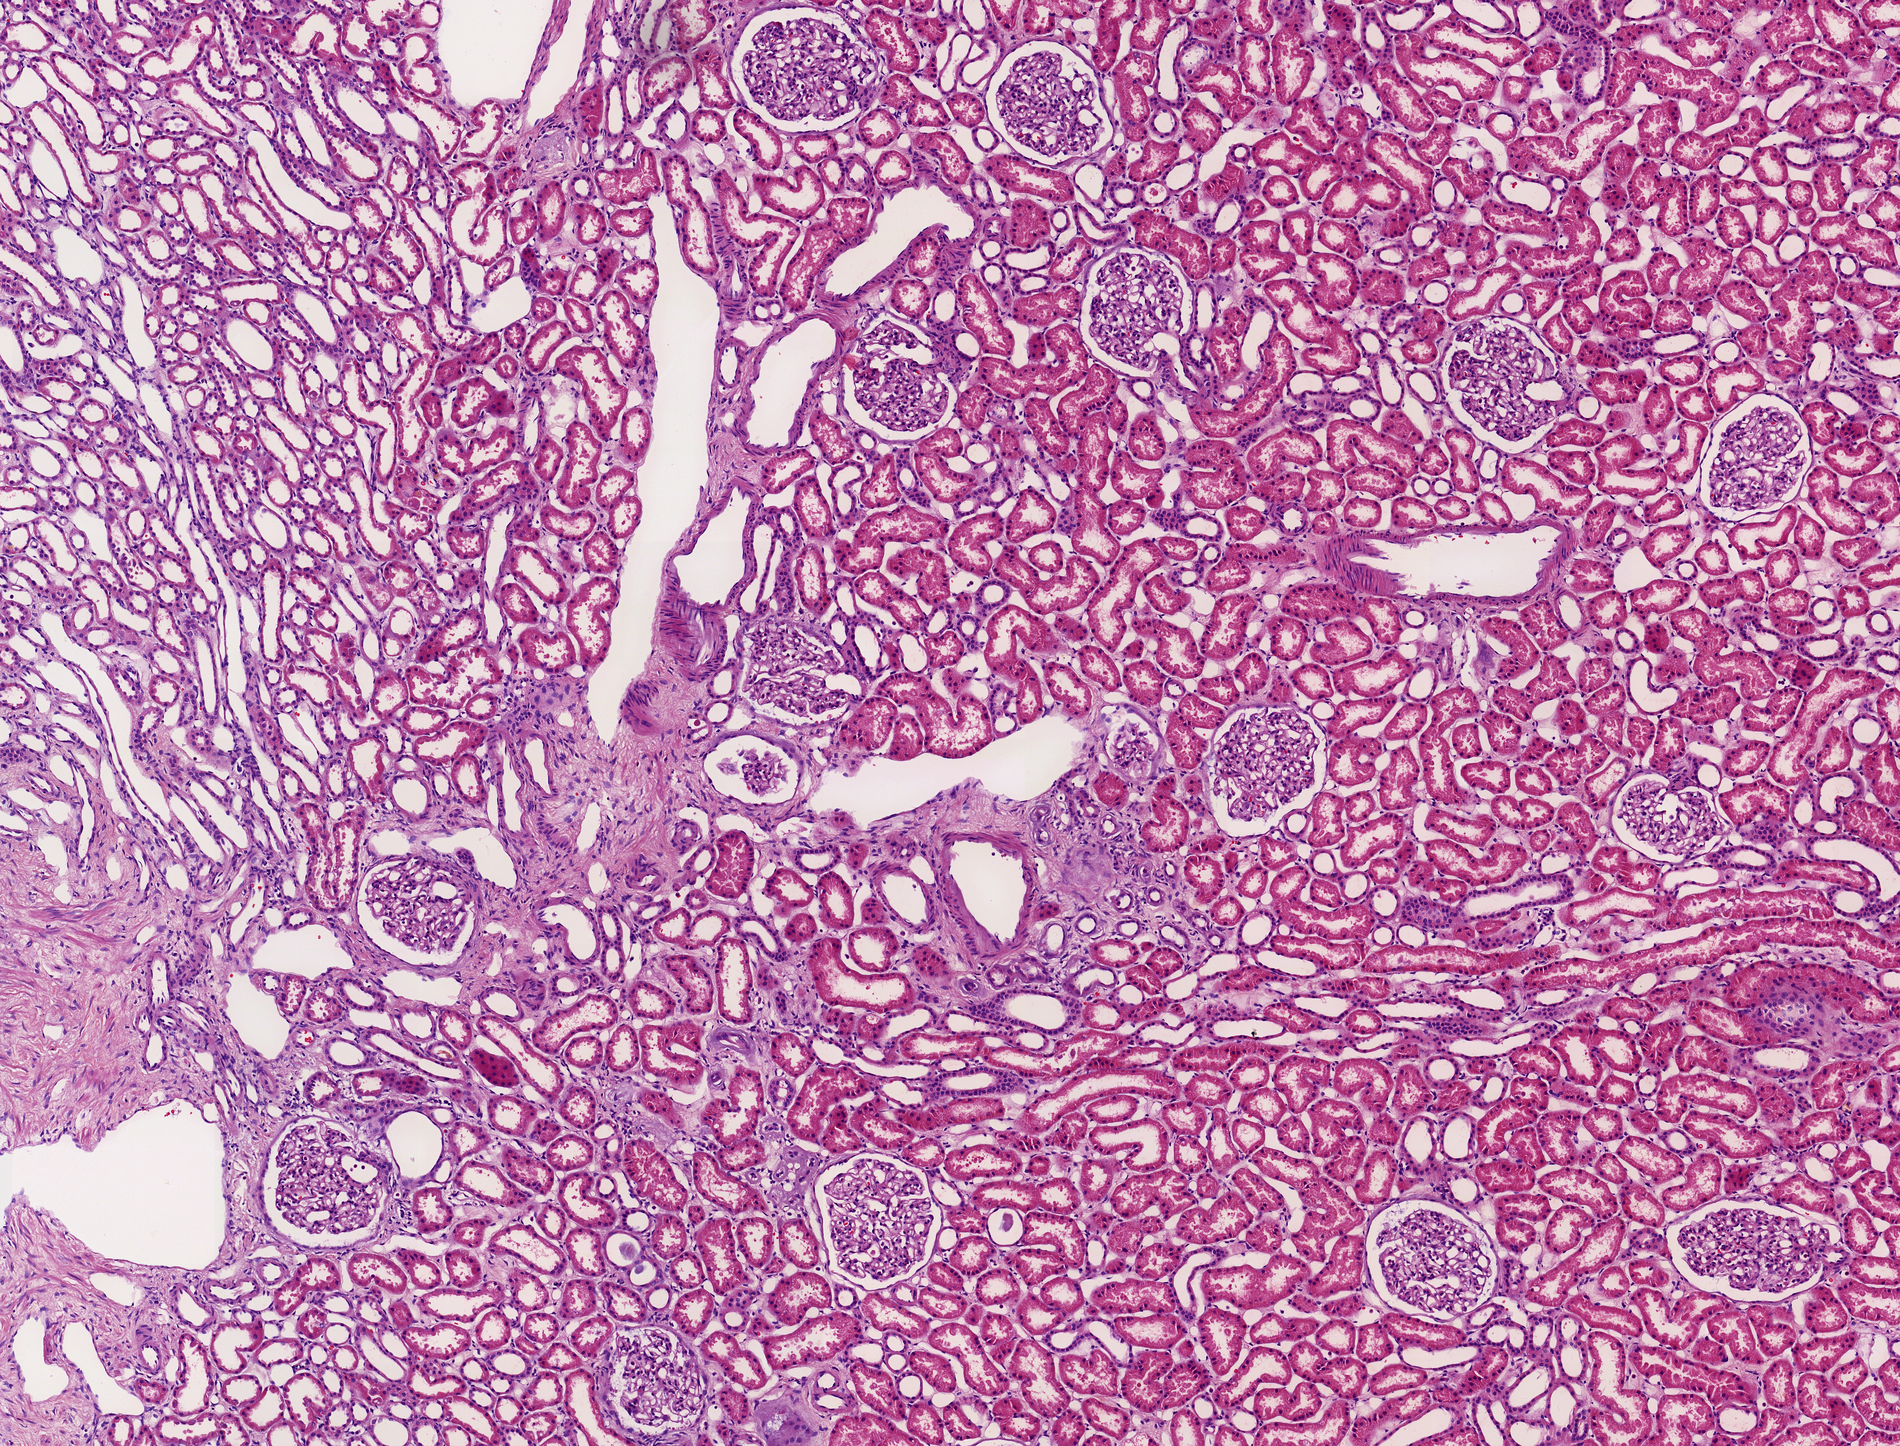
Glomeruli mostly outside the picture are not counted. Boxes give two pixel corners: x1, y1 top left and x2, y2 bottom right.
Section of human kidney.
Non-sclerosed glomerulus: x1=259 y1=1116 x2=397 y2=1256
Non-sclerosed glomerulus: x1=353 y1=856 x2=482 y2=975
Non-sclerosed glomerulus: x1=594 y1=1323 x2=708 y2=1445
Non-sclerosed glomerulus: x1=700 y1=731 x2=808 y2=808
Non-sclerosed glomerulus: x1=726 y1=4 x2=888 y2=138
Non-sclerosed glomerulus: x1=738 y1=617 x2=866 y2=734
Non-sclerosed glomerulus: x1=813 y1=1149 x2=942 y2=1290
Non-sclerosed glomerulus: x1=838 y1=311 x2=962 y2=444
Non-sclerosed glomerulus: x1=983 y1=37 x2=1118 y2=172
Non-sclerosed glomerulus: x1=1072 y1=244 x2=1196 y2=381
Non-sclerosed glomerulus: x1=1106 y1=712 x2=1168 y2=785
Non-sclerosed glomerulus: x1=1203 y1=700 x2=1335 y2=845
Non-sclerosed glomerulus: x1=1363 y1=1195 x2=1504 y2=1322
Non-sclerosed glomerulus: x1=1434 y1=315 x2=1572 y2=455
Non-sclerosed glomerulus: x1=1608 y1=769 x2=1734 y2=866
Non-sclerosed glomerulus: x1=1667 y1=1193 x2=1842 y2=1308
Non-sclerosed glomerulus: x1=1695 y1=389 x2=1817 y2=527
17 glomeruli, none sclerotic.